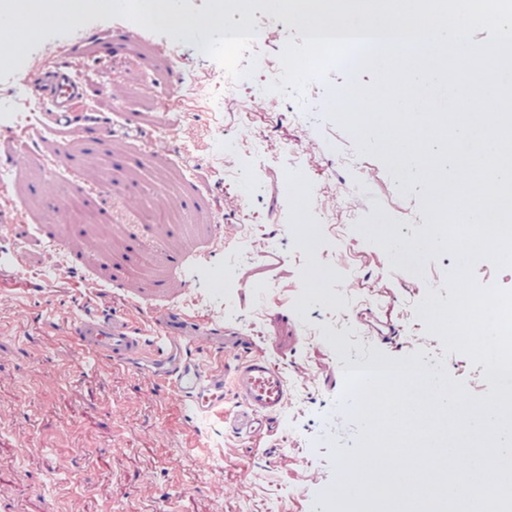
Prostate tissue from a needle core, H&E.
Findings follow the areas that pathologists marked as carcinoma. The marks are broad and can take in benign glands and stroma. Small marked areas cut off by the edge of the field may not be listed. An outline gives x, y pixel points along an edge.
No carcinoma. Benign prostate.